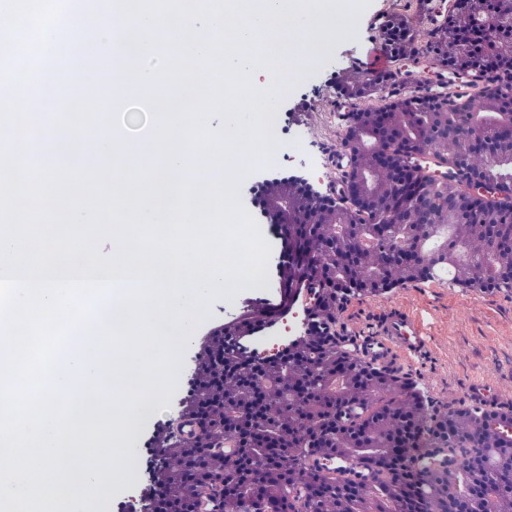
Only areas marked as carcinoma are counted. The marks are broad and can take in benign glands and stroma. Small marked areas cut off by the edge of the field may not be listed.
Prostate needle biopsy, H&E, 10×.
Diagnosis: prostatic adenocarcinoma
Gleason pattern 4: about 80% of the tissue
There is a cribriform component.